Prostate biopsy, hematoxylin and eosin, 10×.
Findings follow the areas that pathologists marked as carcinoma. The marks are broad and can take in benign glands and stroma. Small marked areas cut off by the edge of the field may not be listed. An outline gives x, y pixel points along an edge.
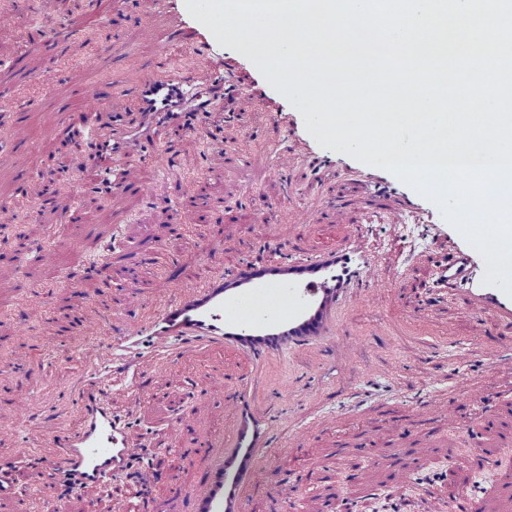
No carcinoma. Benign prostate.